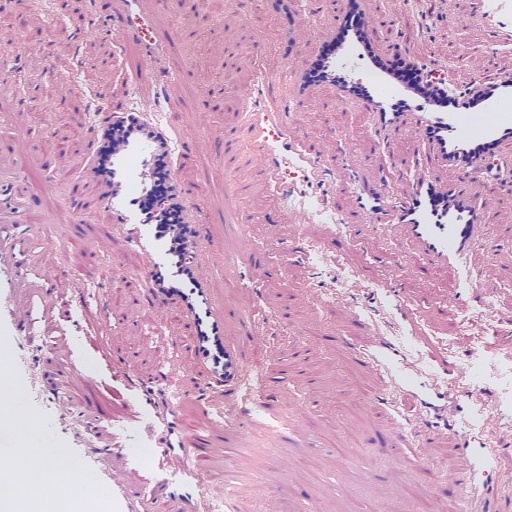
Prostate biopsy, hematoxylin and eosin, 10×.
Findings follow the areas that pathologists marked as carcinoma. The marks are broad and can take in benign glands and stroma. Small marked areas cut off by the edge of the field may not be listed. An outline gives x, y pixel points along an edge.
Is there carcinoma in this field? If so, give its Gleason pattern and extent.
No carcinoma. Benign prostate.